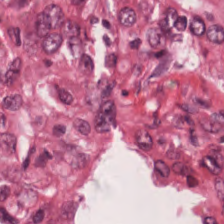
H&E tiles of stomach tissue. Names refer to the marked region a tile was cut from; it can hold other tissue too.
Region of tumor epithelium.
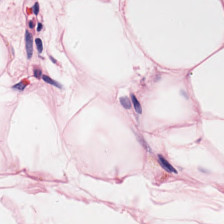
Region of adipose tissue.
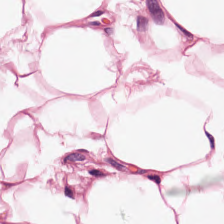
Region of adipose tissue.
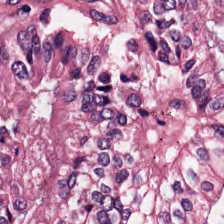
Region of tumor epithelium.